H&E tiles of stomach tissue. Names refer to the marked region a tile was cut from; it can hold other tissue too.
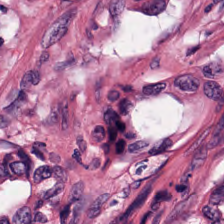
Region of tumor epithelium.
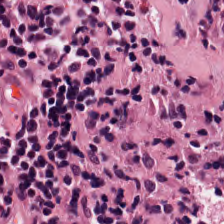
Region of lymphocyte aggregate.
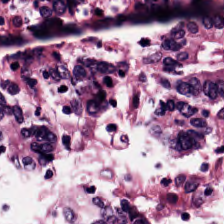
Region of tumor epithelium.
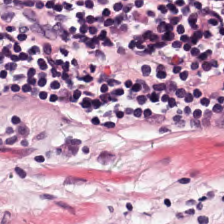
Region of lymphocyte aggregate.
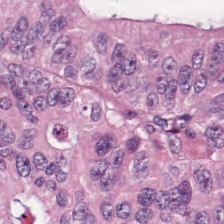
Region of tumor epithelium.
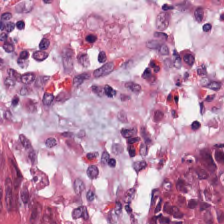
Region of stroma.
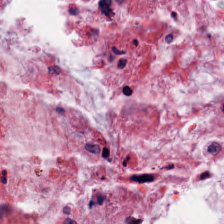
Region of debris.
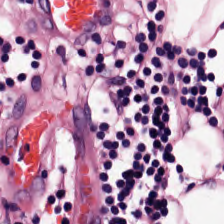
Region of lymphocyte aggregate.